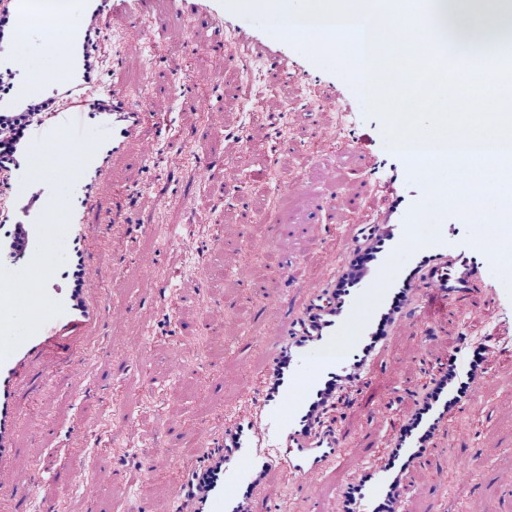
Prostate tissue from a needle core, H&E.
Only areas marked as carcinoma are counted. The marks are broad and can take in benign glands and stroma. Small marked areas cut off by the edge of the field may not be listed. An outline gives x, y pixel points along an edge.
Benign prostatic tissue; no carcinoma.